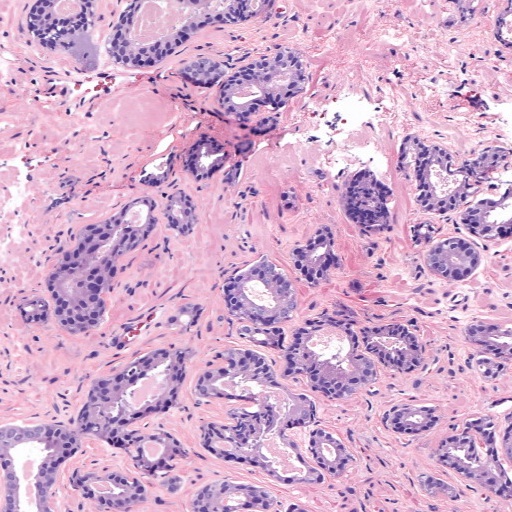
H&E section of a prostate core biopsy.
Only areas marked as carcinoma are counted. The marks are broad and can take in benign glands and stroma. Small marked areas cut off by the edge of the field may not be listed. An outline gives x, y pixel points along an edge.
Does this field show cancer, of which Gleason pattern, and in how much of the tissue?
Yes: adenocarcinoma, Gleason pattern 3.
Pattern 3 in about 35% of the tissue.
Pattern 3:
511,181 410,226 427,283 382,326 353,324 324,300 341,261 327,223 227,276 220,303 237,324 232,345 217,349 219,367 188,368 182,347 163,342 87,384 71,425 0,423 0,511 125,509 140,501 142,481 196,459 229,469 205,483 194,511 281,511 288,491 337,479 383,437 431,434 443,413 429,401 440,388 425,359 455,349 511,356 511,324 479,326 472,313 478,267 511,232
0,99 52,52 83,33 103,33 112,61 131,68 155,68 191,49 214,27 256,18 271,20 276,0 130,0 109,23 96,19 96,0 39,0 27,12 27,50 18,62 0,68